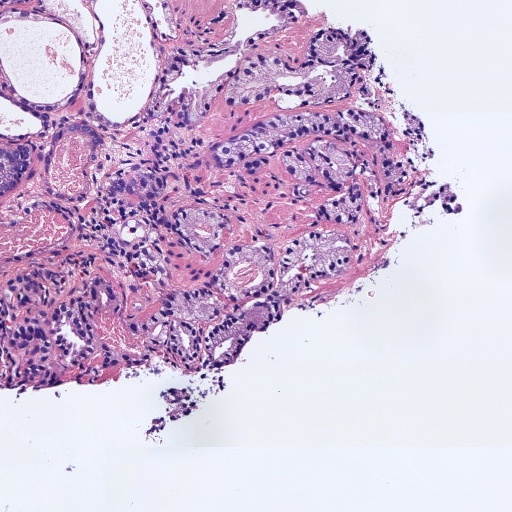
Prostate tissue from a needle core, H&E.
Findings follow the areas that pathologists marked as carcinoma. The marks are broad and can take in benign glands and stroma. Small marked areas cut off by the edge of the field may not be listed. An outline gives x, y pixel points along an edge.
Adenocarcinoma of the prostate, Gleason pattern 3 in nearly all of the tissue.
Pattern 3:
(0, 0) (0, 36) (73, 46) (41, 49) (70, 78) (54, 99) (0, 55) (0, 392) (177, 374) (145, 428) (166, 428) (288, 313) (372, 298) (409, 236) (397, 210) (413, 231) (454, 204) (375, 47) (309, 0) (119, 0) (119, 37) (100, 0)